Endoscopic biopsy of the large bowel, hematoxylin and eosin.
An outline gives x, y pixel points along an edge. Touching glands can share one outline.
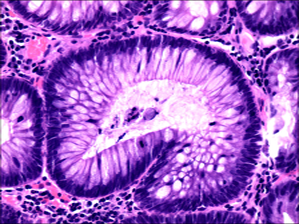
Glands:
0,78 0,187 35,179 41,165 40,97 25,82
0,203 0,223 32,223 31,220 25,220 22,218 18,211 15,211 7,204
7,0 10,6 25,19 37,21 59,34 76,34 80,30 87,30 103,21 130,19 140,11 155,5 154,18 164,19 168,29 182,27 197,31 202,36 210,35 219,28 226,0
52,62 43,81 47,172 68,193 127,189 156,153 134,189 155,211 222,204 252,174 260,120 241,70 223,53 156,35 92,43
241,214 228,211 187,214 174,218 139,212 134,217 124,218 121,223 243,223
235,0 244,24 252,31 274,36 298,23 298,0
298,177 279,184 274,193 261,200 260,205 263,207 266,223 298,223
275,48 264,59 261,80 271,101 270,167 289,171 298,162 298,48
This is low-grade dysplasia (intraepithelial neoplasia).